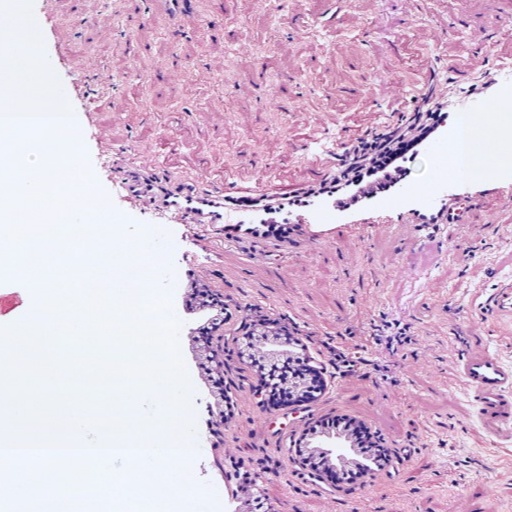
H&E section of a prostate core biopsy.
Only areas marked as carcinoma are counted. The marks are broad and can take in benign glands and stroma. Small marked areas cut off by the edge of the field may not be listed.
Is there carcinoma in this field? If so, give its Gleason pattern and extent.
No carcinoma. Benign prostate.